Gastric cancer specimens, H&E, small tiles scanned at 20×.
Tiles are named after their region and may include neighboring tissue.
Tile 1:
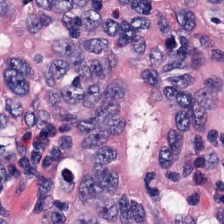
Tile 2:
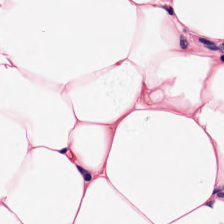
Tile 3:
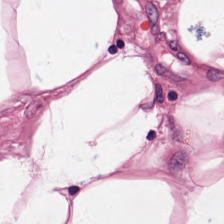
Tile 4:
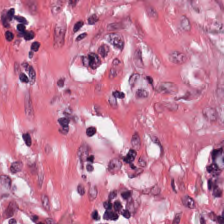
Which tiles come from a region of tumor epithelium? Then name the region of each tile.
Tile 1.
Tile 1: tumor epithelium.
Tile 2: adipose tissue.
Tile 3: adipose tissue.
Tile 4: stroma.